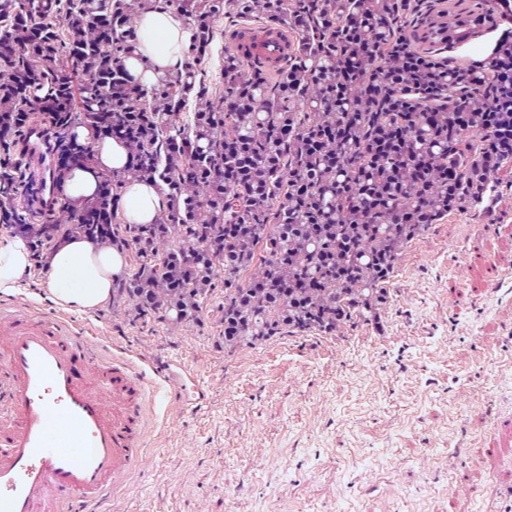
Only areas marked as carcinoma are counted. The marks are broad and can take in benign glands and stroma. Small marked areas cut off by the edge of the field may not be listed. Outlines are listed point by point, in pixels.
Prostate needle biopsy, H&E, 10×.
Diagnosis: prostatic adenocarcinoma
Gleason pattern 5: about 45% of the tissue
Pattern 5:
0,0 0,215 13,196 17,153 32,130 46,135 59,156 79,121 132,141 141,166 170,153 174,144 157,101 135,82 119,52 137,29 140,4 147,12 190,18 198,11 194,0
226,0 225,15 293,27 298,65 260,76 229,62 205,22 193,31 185,70 161,87 179,144 163,171 167,217 138,232 129,257 136,315 162,335 255,358 399,335 436,252 509,184 511,52 491,73 420,70 403,30 429,0